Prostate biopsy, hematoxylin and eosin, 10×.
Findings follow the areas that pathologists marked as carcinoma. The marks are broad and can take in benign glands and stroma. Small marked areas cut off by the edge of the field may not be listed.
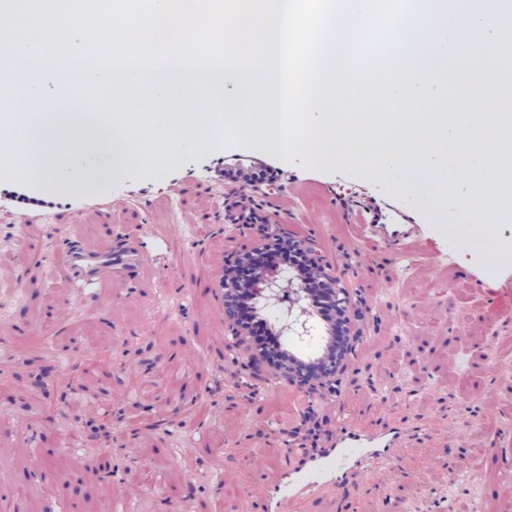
Benign prostatic tissue; no carcinoma.